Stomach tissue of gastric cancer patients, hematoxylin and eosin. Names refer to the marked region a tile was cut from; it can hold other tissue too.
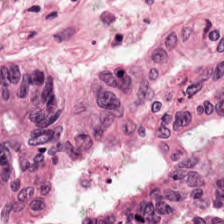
Tissue type: tumor epithelium.
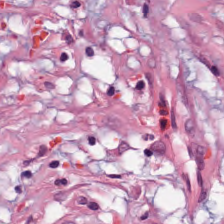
Tissue type: stroma.
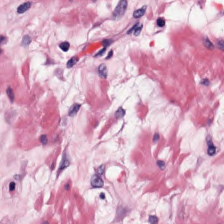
Tissue type: smooth muscle.
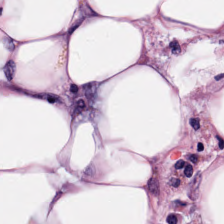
Tissue type: adipose tissue.
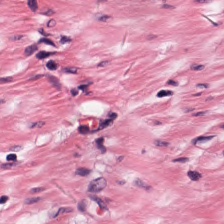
Tissue type: smooth muscle.
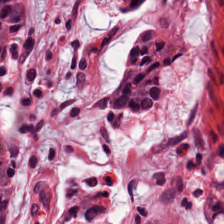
Tissue type: tumor epithelium.
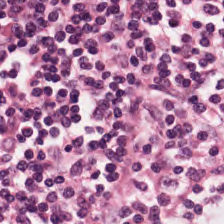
Tissue type: lymphocyte aggregate.
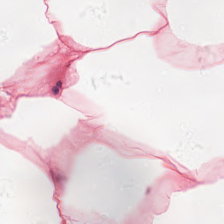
Tissue type: adipose tissue.